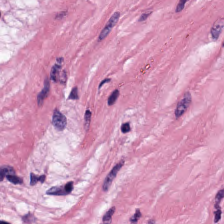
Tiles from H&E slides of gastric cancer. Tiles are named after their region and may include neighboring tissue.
Tissue class: muscle.